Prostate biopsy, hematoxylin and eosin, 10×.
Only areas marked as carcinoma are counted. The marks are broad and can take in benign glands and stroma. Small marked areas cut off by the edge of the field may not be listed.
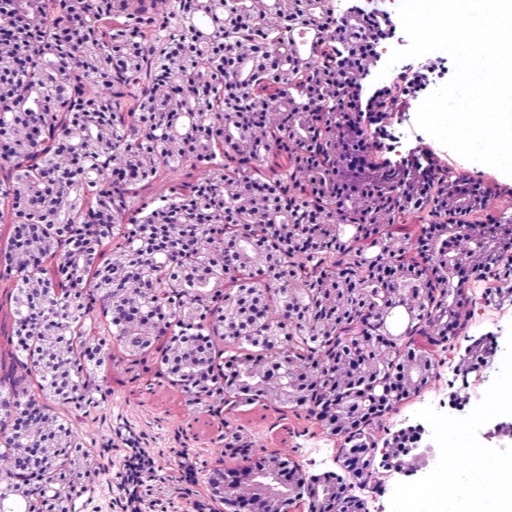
Adenocarcinoma of the prostate, Gleason pattern 4 in nearly all of the tissue.